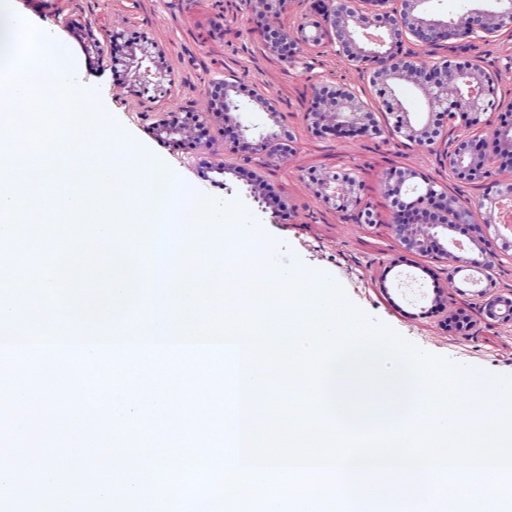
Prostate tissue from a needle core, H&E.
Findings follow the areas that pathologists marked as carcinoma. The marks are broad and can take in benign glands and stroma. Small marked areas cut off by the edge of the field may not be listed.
Adenocarcinoma, Gleason pattern 3 in about 30% of the tissue.